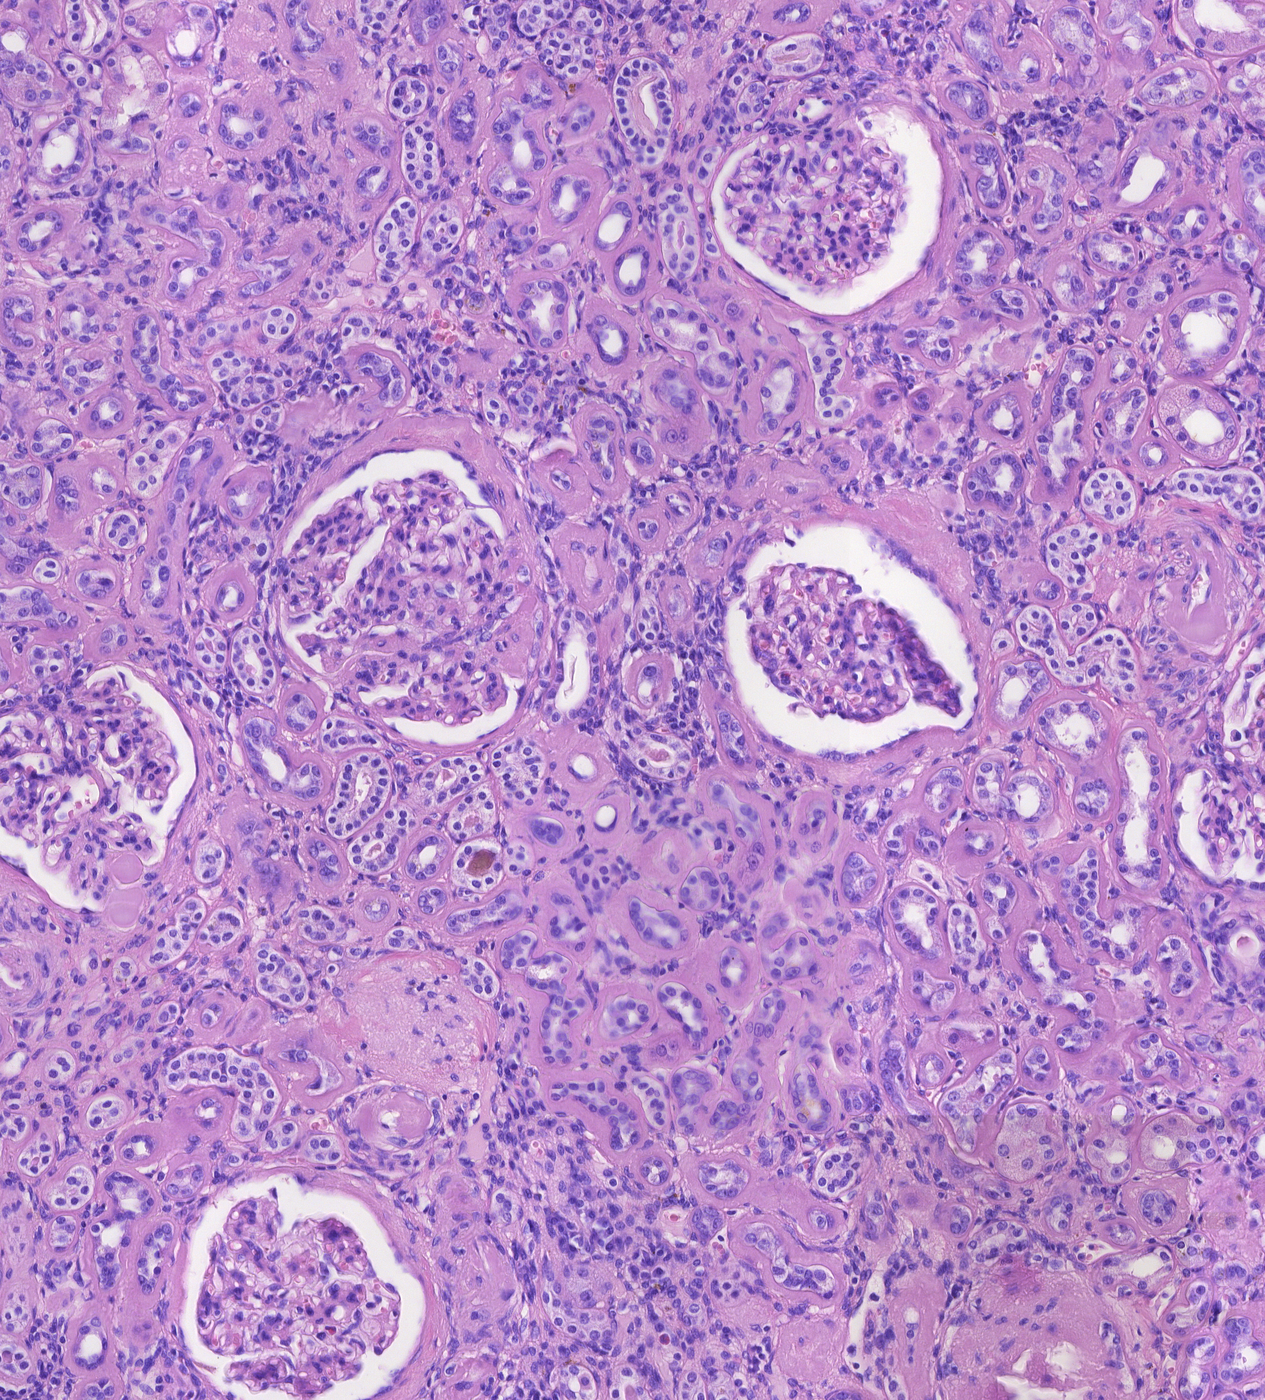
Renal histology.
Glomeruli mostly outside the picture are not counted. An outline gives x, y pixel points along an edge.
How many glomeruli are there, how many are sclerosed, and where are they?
6 glomeruli, none sclerotic.
Non-sclerosed:
- (129, 659) (95, 661) (0, 704) (0, 868) (70, 918) (104, 918) (175, 858) (209, 763) (183, 707) (cut by the edge)
- (223, 1176) (189, 1229) (172, 1319) (185, 1367) (221, 1399) (373, 1399) (394, 1389) (430, 1347) (437, 1293) (380, 1203) (331, 1173) (cut by the edge)
- (399, 415) (318, 469) (290, 510) (273, 552) (277, 637) (327, 693) (328, 716) (339, 707) (431, 753) (481, 749) (526, 710) (553, 610) (528, 505) (492, 434) (453, 413)
- (841, 90) (801, 94) (774, 121) (732, 145) (716, 168) (711, 191) (715, 238) (736, 275) (773, 302) (835, 326) (854, 324) (935, 276) (950, 246) (954, 211) (949, 161) (936, 125) (907, 102) (861, 101)
- (922, 493) (817, 498) (770, 518) (737, 553) (720, 634) (762, 743) (851, 773) (974, 743) (987, 687) (981, 615) (956, 539)
- (1264, 625) (1187, 700) (1172, 749) (1171, 849) (1187, 876) (1214, 891) (1264, 895) (cut by the edge)